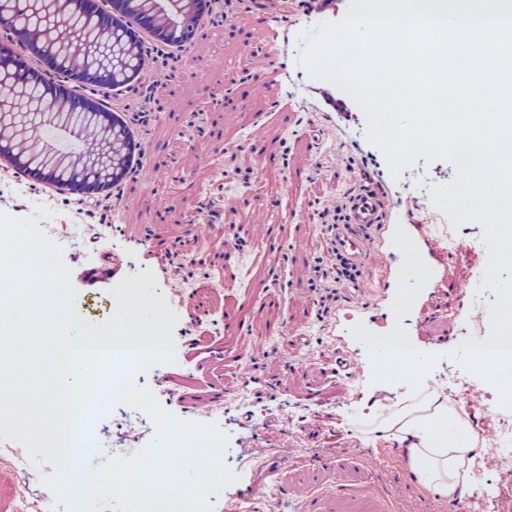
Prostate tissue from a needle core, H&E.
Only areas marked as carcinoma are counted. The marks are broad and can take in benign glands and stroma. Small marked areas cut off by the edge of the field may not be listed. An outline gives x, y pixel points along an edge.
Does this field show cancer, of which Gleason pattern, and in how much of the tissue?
No carcinoma. Benign prostate.